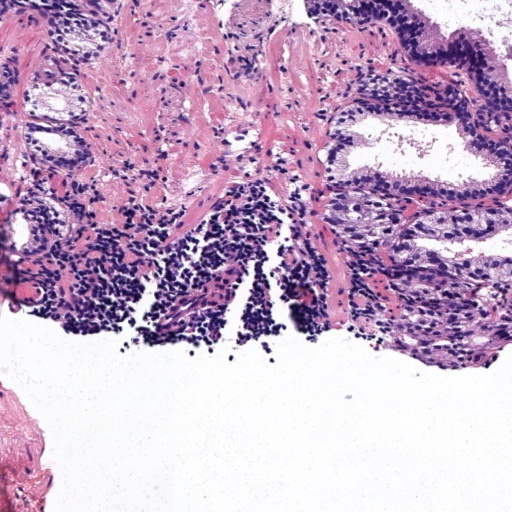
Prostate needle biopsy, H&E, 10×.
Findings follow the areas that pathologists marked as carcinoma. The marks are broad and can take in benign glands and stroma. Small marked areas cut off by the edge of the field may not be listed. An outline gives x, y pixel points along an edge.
Adenocarcinoma, Gleason pattern 4 in about 10% of the tissue.
Pattern 4:
325,198 321,224 354,250 382,258 407,306 396,320 398,349 430,366 462,368 502,354 511,343 511,315 504,309 511,287 511,207 473,204 404,219 369,188 343,186